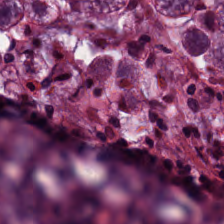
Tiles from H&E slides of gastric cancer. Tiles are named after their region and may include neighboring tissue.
Region of tumor epithelium.
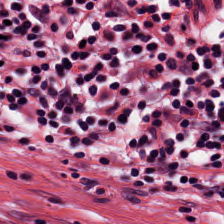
Region of lymphocyte aggregate.